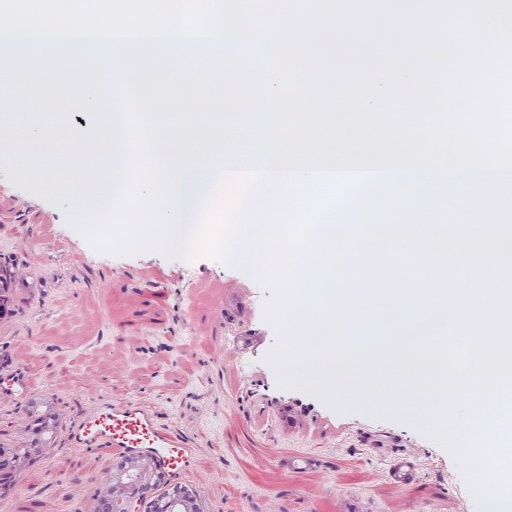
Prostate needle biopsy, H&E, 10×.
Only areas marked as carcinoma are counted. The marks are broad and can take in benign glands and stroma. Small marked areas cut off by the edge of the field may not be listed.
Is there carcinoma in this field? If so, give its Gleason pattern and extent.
Yes: adenocarcinoma of the prostate, Gleason patterns 4 and 3.
Pattern 4 in about 15% and pattern 3 in under 5% of the tissue.